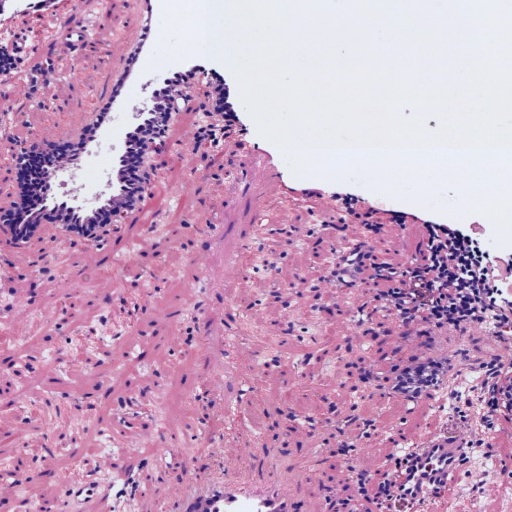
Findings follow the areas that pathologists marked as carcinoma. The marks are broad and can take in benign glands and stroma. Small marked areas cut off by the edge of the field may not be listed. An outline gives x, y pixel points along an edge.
Prostate needle biopsy, H&E, 10×.
Benign prostatic tissue; no carcinoma.